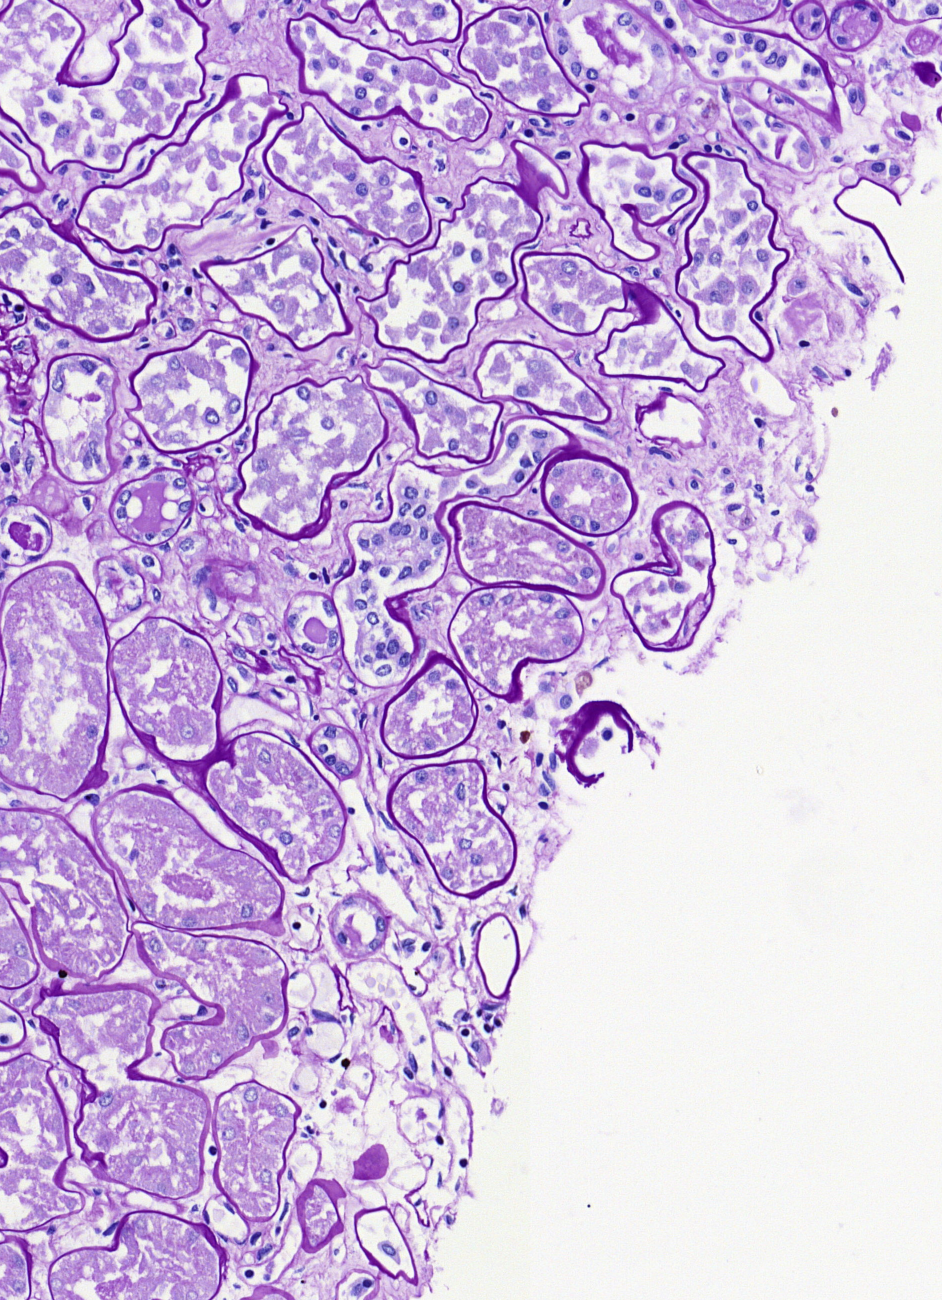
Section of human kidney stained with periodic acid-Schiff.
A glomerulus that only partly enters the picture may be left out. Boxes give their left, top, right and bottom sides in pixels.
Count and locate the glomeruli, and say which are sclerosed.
This field holds no glomerulus.